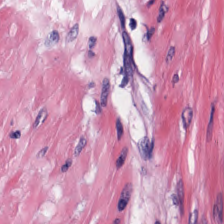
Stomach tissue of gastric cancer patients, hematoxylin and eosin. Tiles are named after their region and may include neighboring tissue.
Tissue class: muscle.
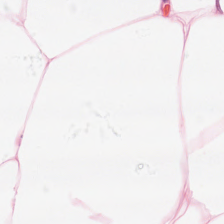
Tissue class: adipose tissue.